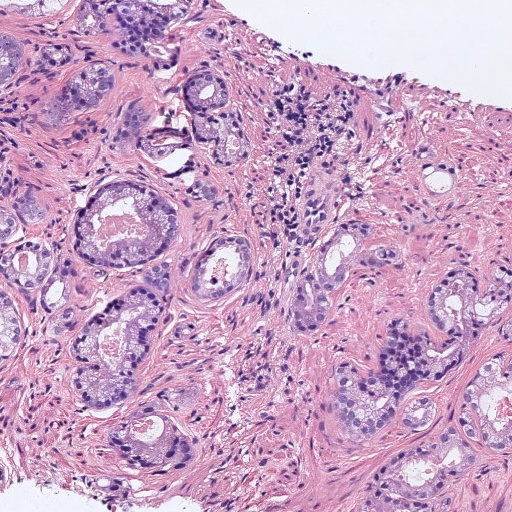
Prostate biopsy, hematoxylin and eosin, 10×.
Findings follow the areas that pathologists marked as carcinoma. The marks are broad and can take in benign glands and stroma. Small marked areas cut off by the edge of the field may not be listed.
Adenocarcinoma, Gleason pattern 3 in about 40% of the tissue.